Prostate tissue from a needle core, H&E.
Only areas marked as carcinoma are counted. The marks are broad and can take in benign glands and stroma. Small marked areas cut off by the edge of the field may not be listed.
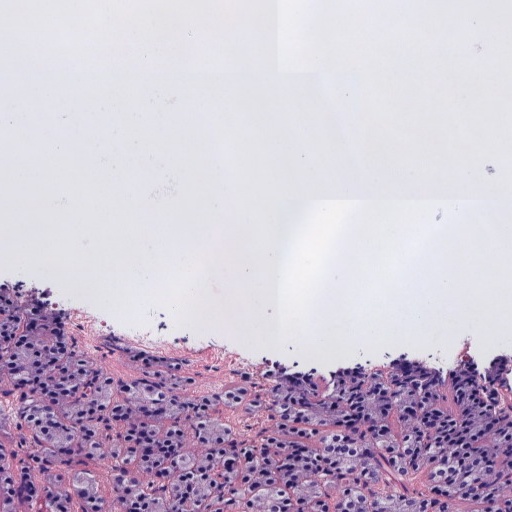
Prostatic adenocarcinoma, Gleason pattern 5 in nearly all of the tissue.